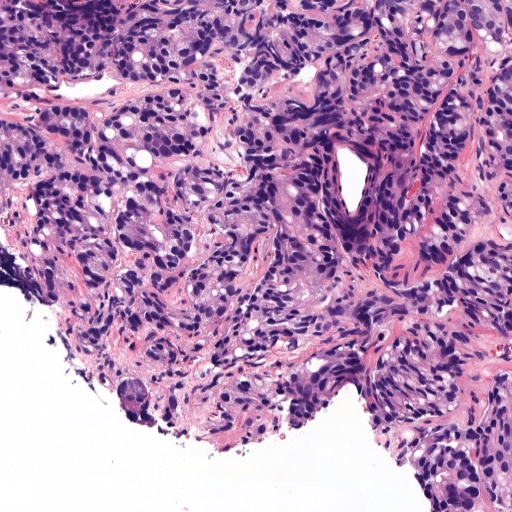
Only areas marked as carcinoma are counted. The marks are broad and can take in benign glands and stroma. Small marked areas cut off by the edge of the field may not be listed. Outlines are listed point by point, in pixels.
Prostate tissue from a needle core, H&E.
Prostatic adenocarcinoma, Gleason pattern 4 in about 35% of the tissue.
Cribriform pattern: absent.
Pattern 4:
209,63 184,88 158,90 108,110 97,121 88,163 68,174 44,175 17,202 28,224 22,258 41,258 51,246 71,255 93,295 109,287 114,272 111,213 123,183 155,179 171,186 173,197 185,207 201,210 218,240 187,265 186,299 204,319 235,314 203,361 218,376 269,350 277,329 319,316 342,284 344,269 323,175 320,190 314,188 316,153 304,144 301,128 286,112 244,118 231,127 233,149 247,163 244,175 235,179 214,159 185,169 181,165 231,118 223,100 225,67
104,71 125,88 152,86 215,49 250,53 233,77 246,98 371,33 383,56 407,67 466,57 475,43 495,53 511,36 511,0 113,0 131,16
511,63 490,78 478,106 481,142 504,177 511,177